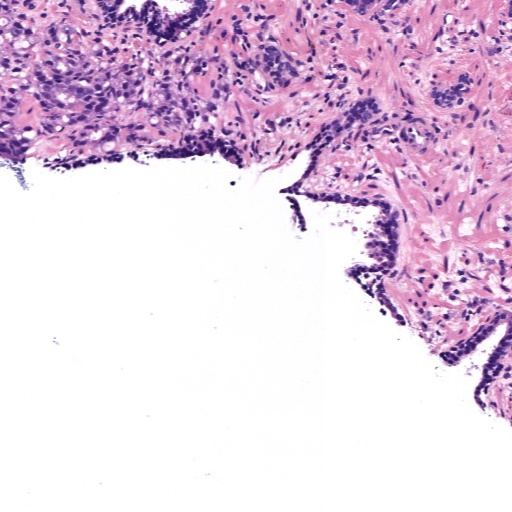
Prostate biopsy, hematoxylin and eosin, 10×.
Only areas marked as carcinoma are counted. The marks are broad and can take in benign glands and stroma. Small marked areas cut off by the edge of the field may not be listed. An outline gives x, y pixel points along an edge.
Adenocarcinoma of the prostate, Gleason pattern 4 in about 15% of the tissue.
Pattern 4:
(0, 0) (0, 130) (19, 137) (29, 149) (110, 118) (154, 117) (183, 129) (200, 116) (190, 53) (184, 49) (149, 72) (132, 58) (83, 52) (78, 29) (69, 19) (41, 27) (43, 0)